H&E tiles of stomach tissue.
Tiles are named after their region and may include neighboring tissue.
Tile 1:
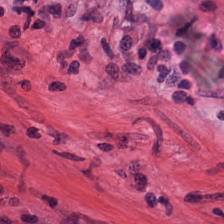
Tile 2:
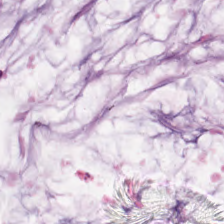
Tile 1: muscle.
Tile 2: mucus.